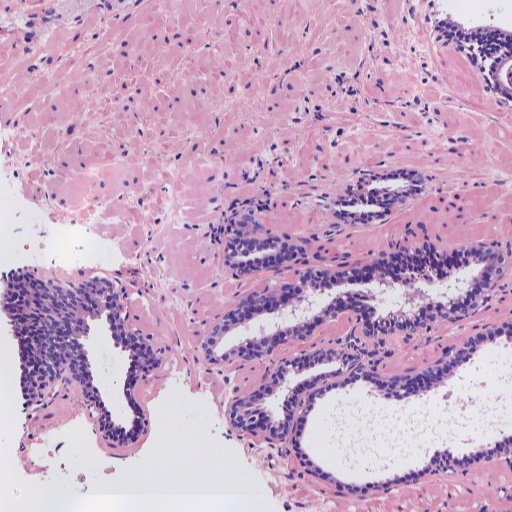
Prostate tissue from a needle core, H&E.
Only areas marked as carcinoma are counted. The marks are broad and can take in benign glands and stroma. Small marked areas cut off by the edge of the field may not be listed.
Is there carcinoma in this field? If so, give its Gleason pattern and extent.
Benign prostatic tissue; no carcinoma.